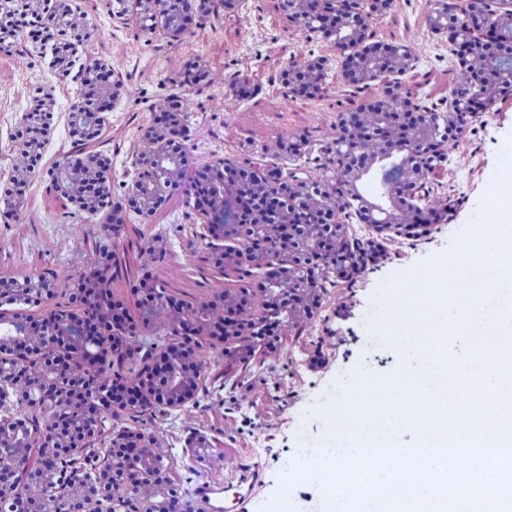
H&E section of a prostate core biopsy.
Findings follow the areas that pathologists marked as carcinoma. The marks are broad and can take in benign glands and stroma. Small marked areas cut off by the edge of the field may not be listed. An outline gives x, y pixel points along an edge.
Adenocarcinoma of the prostate, Gleason pattern 4 in nearly all of the tissue.
Cribriform pattern: absent.
Pattern 4:
511,0 0,0 0,511 251,511 296,406 354,356 372,276 425,254 511,119